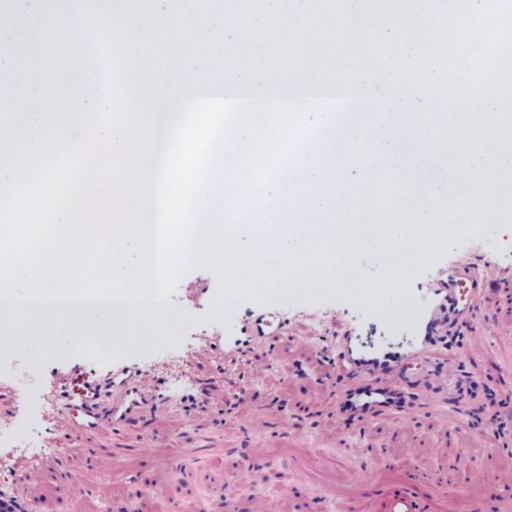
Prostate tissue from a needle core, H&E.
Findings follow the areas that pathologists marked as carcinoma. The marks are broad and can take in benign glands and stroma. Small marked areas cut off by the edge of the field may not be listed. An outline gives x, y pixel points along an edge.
No carcinoma. Benign prostate.